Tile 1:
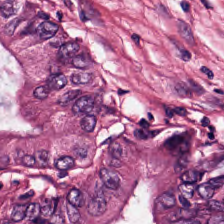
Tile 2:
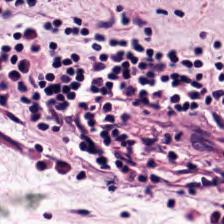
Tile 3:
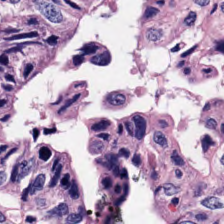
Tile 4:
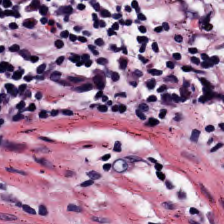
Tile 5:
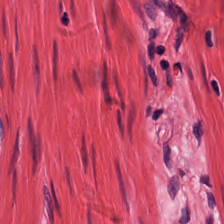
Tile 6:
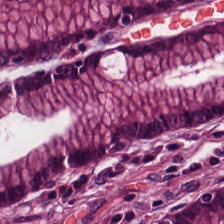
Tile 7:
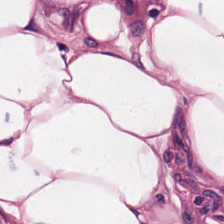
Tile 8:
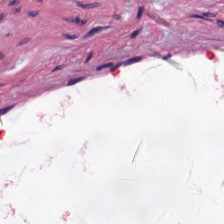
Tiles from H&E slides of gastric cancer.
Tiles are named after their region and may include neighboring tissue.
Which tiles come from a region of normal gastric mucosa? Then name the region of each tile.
Tile 6.
Tile 1: tumor epithelium.
Tile 2: lymphocyte aggregate.
Tile 3: tumor epithelium.
Tile 4: lymphocyte aggregate.
Tile 5: smooth muscle.
Tile 6: normal gastric mucosa.
Tile 7: adipose tissue.
Tile 8: adipose tissue.